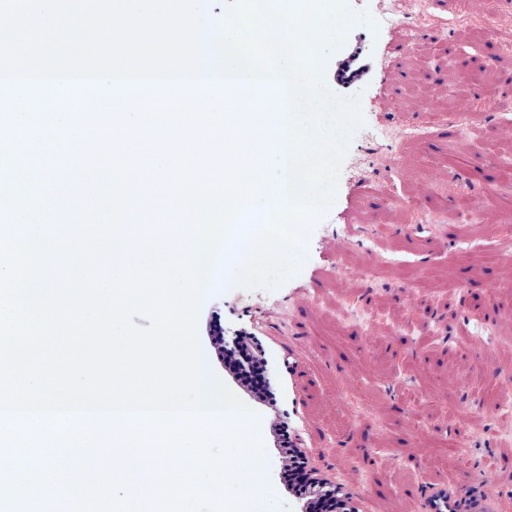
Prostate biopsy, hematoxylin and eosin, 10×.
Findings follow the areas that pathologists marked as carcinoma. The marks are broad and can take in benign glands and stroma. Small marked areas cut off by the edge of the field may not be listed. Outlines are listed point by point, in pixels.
No carcinoma. Benign prostate.